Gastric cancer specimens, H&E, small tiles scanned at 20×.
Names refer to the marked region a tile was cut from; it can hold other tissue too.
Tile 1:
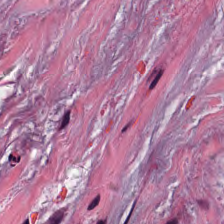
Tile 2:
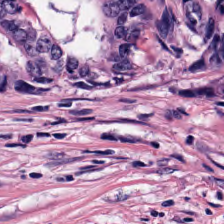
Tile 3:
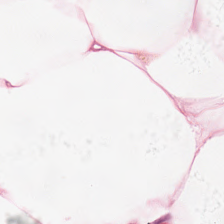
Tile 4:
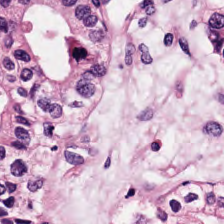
Tile 1: stroma.
Tile 2: stroma.
Tile 3: adipose tissue.
Tile 4: tumor epithelium.